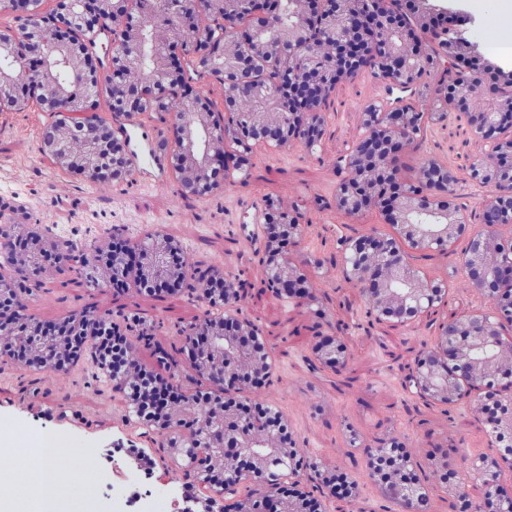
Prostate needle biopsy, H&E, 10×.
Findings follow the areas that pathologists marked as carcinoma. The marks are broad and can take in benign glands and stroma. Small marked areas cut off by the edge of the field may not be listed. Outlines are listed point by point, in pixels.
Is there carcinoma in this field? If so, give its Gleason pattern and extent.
Yes: prostatic adenocarcinoma, Gleason pattern 4.
Pattern 4 in nearly all of the tissue.
Pattern 4:
0,0 23,171 245,217 235,242 85,245 0,216 0,358 95,382 224,511 511,511 511,90 397,0